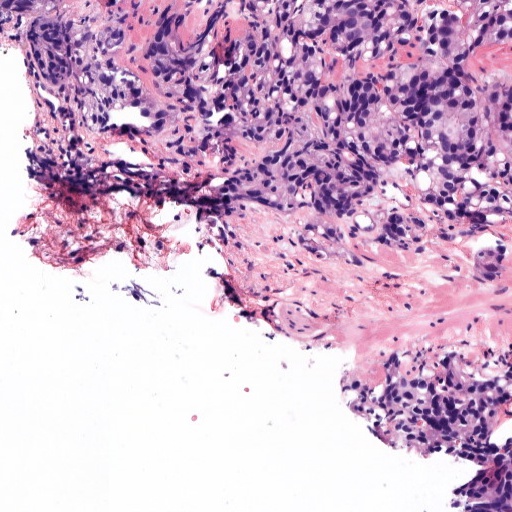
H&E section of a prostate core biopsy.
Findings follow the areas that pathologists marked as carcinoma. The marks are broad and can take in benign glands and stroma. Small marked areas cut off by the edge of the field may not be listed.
Diagnosis: adenocarcinoma
Gleason pattern 4: about 35% of the tissue